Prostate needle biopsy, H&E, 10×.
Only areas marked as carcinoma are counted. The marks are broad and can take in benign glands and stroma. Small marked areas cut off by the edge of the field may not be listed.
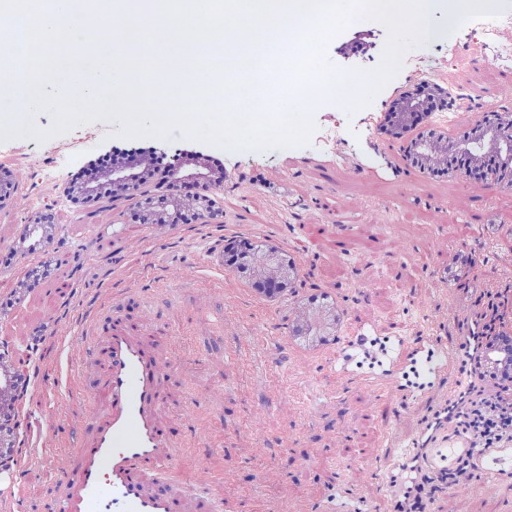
Prostatic adenocarcinoma, Gleason pattern 3 in about 35% of the tissue.